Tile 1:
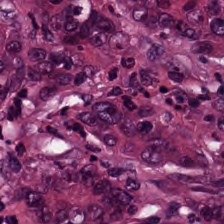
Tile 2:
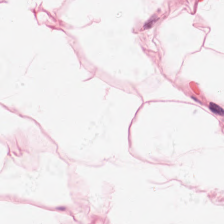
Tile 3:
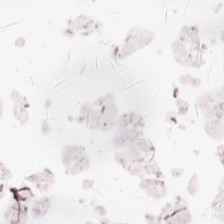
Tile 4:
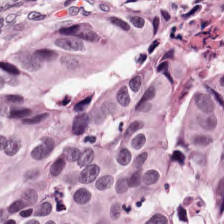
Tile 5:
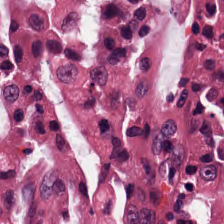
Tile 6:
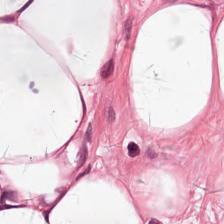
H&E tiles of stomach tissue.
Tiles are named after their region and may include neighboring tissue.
Tile 1: tumor epithelium.
Tile 2: adipose tissue.
Tile 3: mucin.
Tile 4: tumor epithelium.
Tile 5: tumor epithelium.
Tile 6: adipose tissue.